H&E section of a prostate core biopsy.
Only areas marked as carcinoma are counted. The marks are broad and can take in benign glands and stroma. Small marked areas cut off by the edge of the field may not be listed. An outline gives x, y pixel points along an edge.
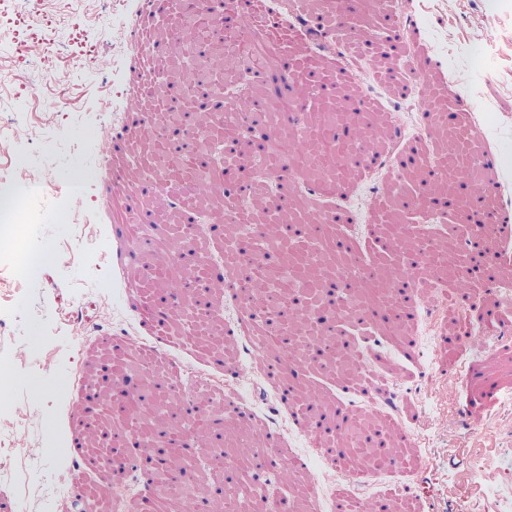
Benign prostatic tissue; no carcinoma.